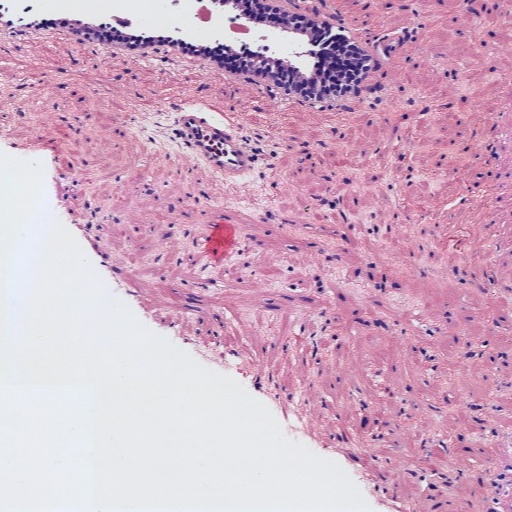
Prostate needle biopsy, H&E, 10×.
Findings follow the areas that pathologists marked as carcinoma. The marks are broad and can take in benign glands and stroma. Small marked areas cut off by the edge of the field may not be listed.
No carcinoma. Benign prostate.